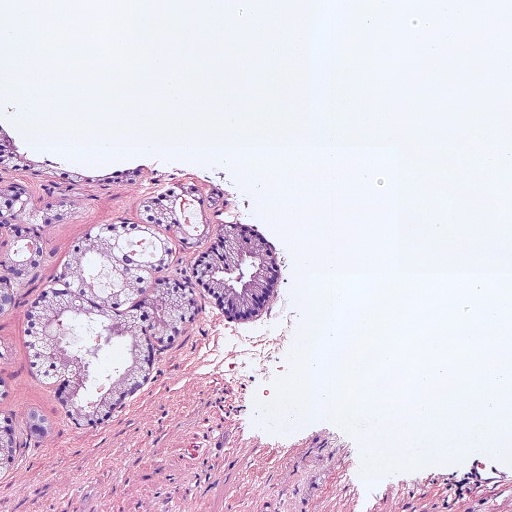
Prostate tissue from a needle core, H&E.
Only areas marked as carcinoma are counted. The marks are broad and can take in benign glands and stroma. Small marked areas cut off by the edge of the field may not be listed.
Adenocarcinoma of the prostate, Gleason pattern 3 in about 30% of the tissue.